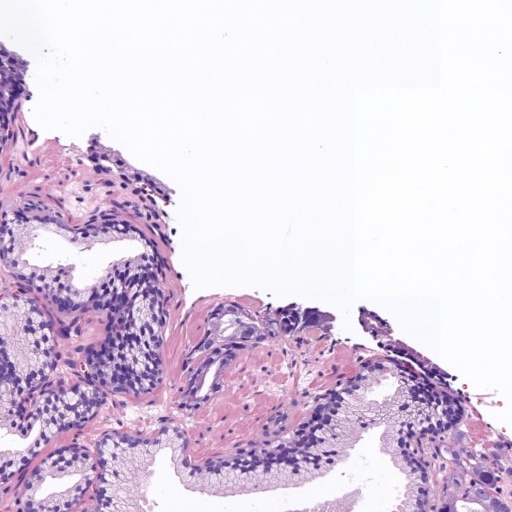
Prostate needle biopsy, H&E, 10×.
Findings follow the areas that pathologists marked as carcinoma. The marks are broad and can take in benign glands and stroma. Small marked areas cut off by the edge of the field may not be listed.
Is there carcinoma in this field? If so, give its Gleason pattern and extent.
Yes: adenocarcinoma of the prostate, Gleason pattern 4.
Pattern 4 in about 5% of the tissue.
No cribriform glands.